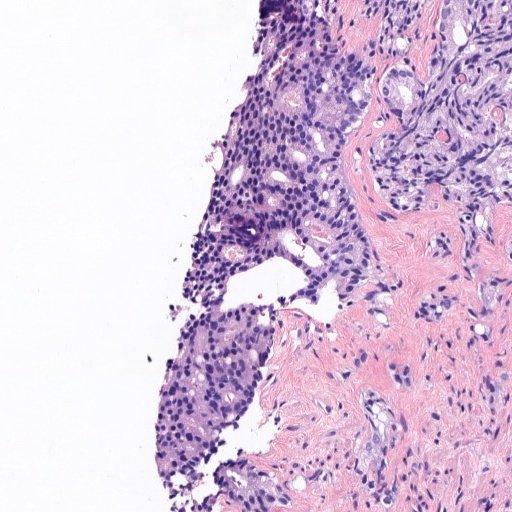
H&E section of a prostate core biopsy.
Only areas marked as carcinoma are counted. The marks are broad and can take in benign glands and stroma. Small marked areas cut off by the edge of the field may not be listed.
Adenocarcinoma of the prostate, Gleason pattern 4 in about 45% of the tissue.
Cribriform glands are present.